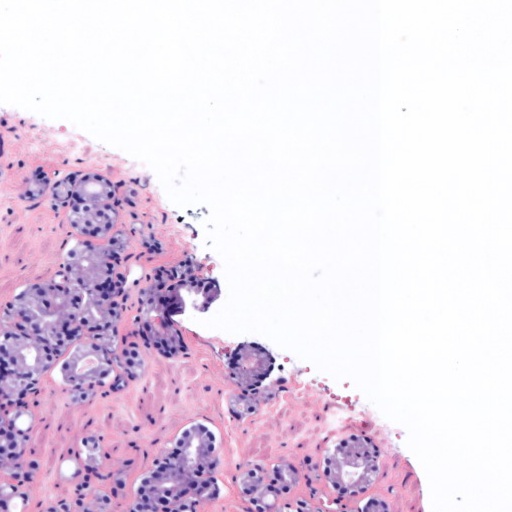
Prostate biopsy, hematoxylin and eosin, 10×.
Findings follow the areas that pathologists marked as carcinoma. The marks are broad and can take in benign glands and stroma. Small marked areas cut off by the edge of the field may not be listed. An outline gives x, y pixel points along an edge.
Adenocarcinoma of the prostate, Gleason pattern 4 in about 60% of the tissue.
Cribriform pattern: absent.
Pattern 4:
58,180 51,250 29,293 0,317 0,511 404,511 392,455 365,420 251,482 231,473 229,437 196,418 146,470 119,455 104,411 194,348 187,282 122,185 93,173